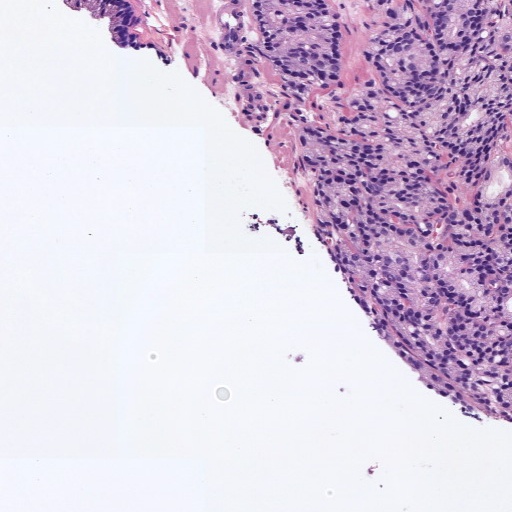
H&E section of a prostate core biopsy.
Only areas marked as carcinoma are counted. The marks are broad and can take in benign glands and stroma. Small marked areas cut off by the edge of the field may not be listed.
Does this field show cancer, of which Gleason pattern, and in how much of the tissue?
Yes: adenocarcinoma of the prostate, Gleason pattern 4.
Pattern 4 in nearly all of the tissue.
Cribriform pattern: absent.